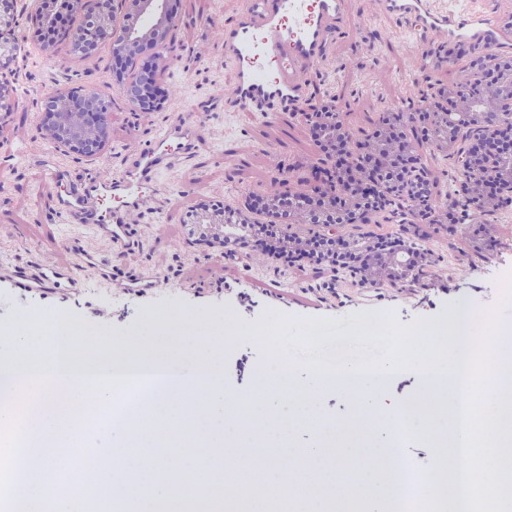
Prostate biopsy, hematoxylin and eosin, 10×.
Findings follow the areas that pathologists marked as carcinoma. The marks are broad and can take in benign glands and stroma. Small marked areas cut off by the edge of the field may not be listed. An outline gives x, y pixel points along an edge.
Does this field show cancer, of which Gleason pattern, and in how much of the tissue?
Yes: prostatic adenocarcinoma, Gleason pattern 3.
Pattern 3 in nearly all of the tissue.
Pattern 3:
(0, 0) (0, 284) (250, 318) (511, 265) (511, 0) (303, 0) (298, 23) (291, 0)